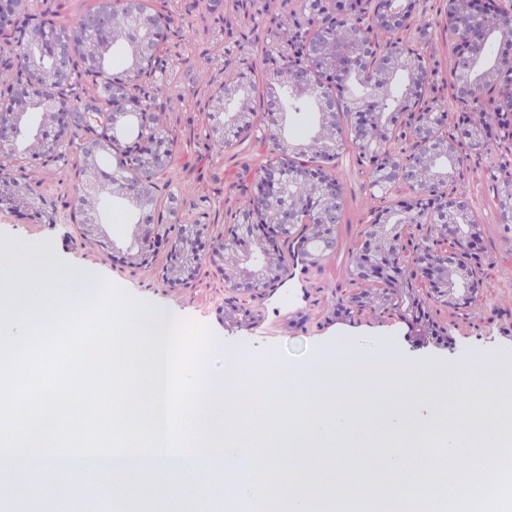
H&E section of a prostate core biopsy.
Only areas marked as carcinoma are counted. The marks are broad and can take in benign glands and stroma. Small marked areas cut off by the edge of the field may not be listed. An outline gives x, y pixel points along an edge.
Diagnosis: prostatic adenocarcinoma
Gleason pattern 4: nearly all of the tissue
Cribriform pattern: absent.
Pattern 4:
0,0 0,212 238,326 411,298 442,343 511,338 511,0